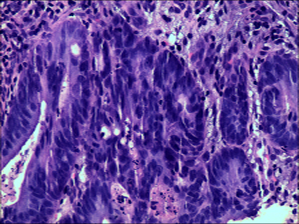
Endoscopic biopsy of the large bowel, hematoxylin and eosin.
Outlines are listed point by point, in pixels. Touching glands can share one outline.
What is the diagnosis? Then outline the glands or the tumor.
Colorectal adenocarcinoma.
Tumor:
32,46 0,126 0,169 46,106 21,193 0,223 226,223 256,213 243,151 202,150 203,91 173,51 120,14 101,33 70,19
242,67 238,74 231,75 219,115 219,128 226,140 238,144 247,136 246,72
275,53 259,68 261,109 272,137 284,148 298,149 298,63 288,54